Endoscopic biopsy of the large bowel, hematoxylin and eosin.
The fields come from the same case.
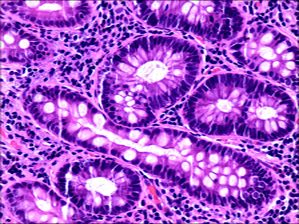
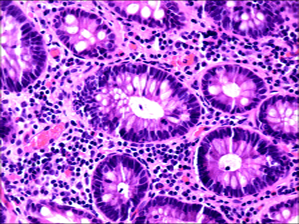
Impression: low-grade intraepithelial neoplasia.